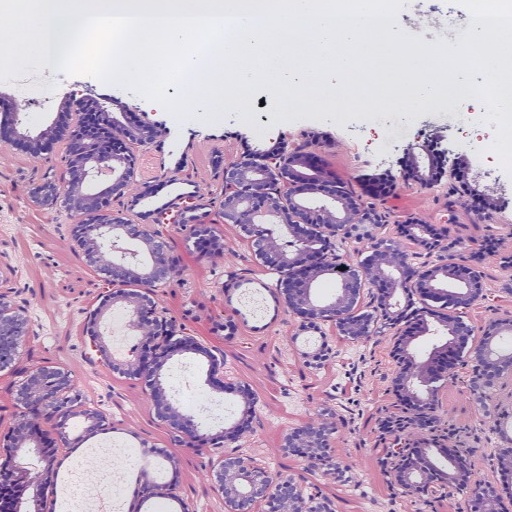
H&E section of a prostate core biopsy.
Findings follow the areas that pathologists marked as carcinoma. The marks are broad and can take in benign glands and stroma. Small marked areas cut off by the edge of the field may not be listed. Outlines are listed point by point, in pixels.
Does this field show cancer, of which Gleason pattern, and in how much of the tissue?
Yes: adenocarcinoma, Gleason pattern 3.
Pattern 3 in about 85% of the tissue.
Pattern 3:
0,134 0,511 59,511 108,435 136,444 123,511 511,511 511,243 181,149